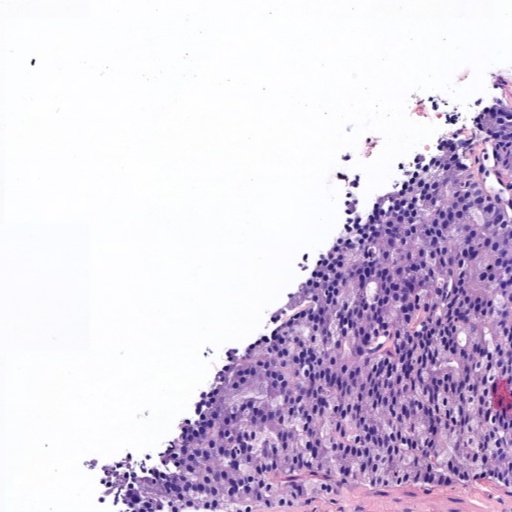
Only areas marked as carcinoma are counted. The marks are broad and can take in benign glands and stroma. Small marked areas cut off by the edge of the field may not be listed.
Prostate needle biopsy, H&E, 10×.
Prostatic adenocarcinoma, Gleason pattern 4 in about 80% of the tissue.
Cribriform glands are present.